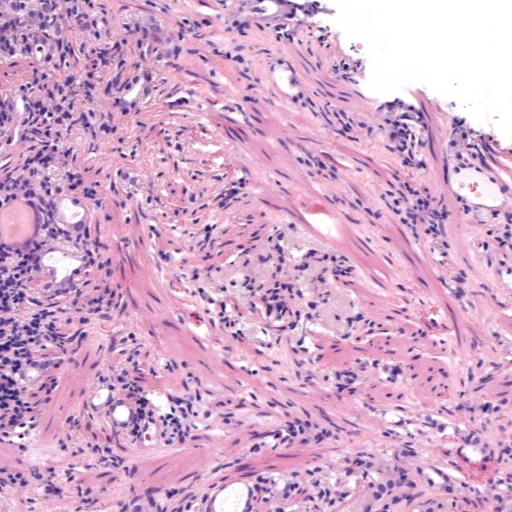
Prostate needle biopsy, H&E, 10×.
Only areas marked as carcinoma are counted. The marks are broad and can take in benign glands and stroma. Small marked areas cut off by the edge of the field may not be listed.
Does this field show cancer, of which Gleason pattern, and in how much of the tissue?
Yes: adenocarcinoma, Gleason pattern 4.
Pattern 4 in under 5% of the tissue.